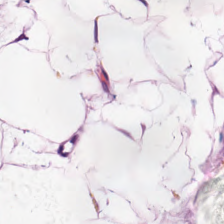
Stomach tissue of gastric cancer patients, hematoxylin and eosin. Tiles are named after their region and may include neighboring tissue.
Adipose tissue.
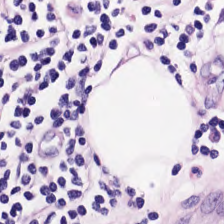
Lymphocyte aggregate.
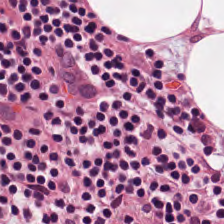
Lymphocyte aggregate.
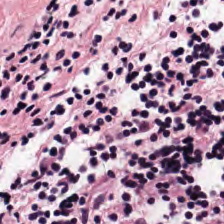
Lymphocyte aggregate.